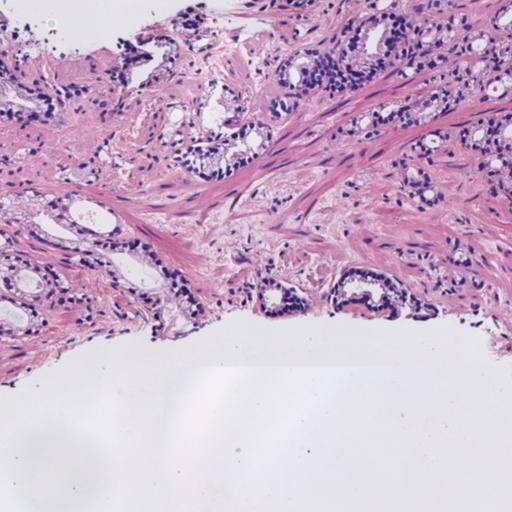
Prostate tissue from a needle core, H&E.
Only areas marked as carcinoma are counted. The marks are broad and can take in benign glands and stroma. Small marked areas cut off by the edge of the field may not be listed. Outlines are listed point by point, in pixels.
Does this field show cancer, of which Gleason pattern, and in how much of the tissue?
Yes: prostatic adenocarcinoma, Gleason pattern 4.
Pattern 4 in about 50% of the tissue.
No cribriform glands.
Pattern 4:
0,171 1,337 52,332 54,316 83,306 135,330 183,326 192,335 207,310 172,267 144,248 131,228 91,218 85,205 70,199 91,195 98,172 79,163 28,178
1,59 1,63 6,63 37,80 43,89 55,100 44,100 43,98 36,98 35,96 0,88 0,124 9,123 13,127 26,129 43,127 44,125 53,126 71,113 82,112 87,108 87,104 79,102 62,86 62,80 70,76 68,66 61,67 60,69 44,69 31,59 21,59 19,57 5,57
94,58 94,66 112,65 117,96 125,104 156,106 162,154 180,175 222,178 256,169 278,149 292,108 319,96 356,92 356,102 408,90 359,121 350,145 393,159 407,183 398,220 444,215 445,188 429,177 429,169 471,152 485,174 511,190 511,0 470,7 466,0 362,0 355,24 338,47 307,50 299,47 309,29 340,0 288,0 274,75 278,90 266,100 262,121 251,128 243,123 242,88 231,76 209,78 195,101 174,109 164,98 176,73 223,39 221,20 211,6 194,6 119,50
413,293 409,290 397,290 380,285 374,279 359,280 345,277 340,282 331,284 330,287 327,286 328,288 317,300 305,302 281,288 264,286 244,295 239,300 239,308 242,313 255,316 295,318 306,312 323,308 377,306 410,301 413,299